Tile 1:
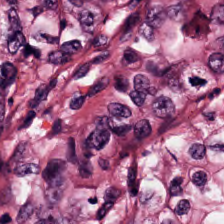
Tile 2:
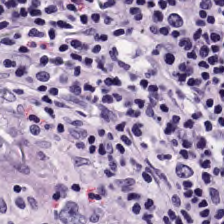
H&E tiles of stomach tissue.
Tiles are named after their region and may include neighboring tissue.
Tile 1: tumor epithelium.
Tile 2: lymphocyte aggregate.